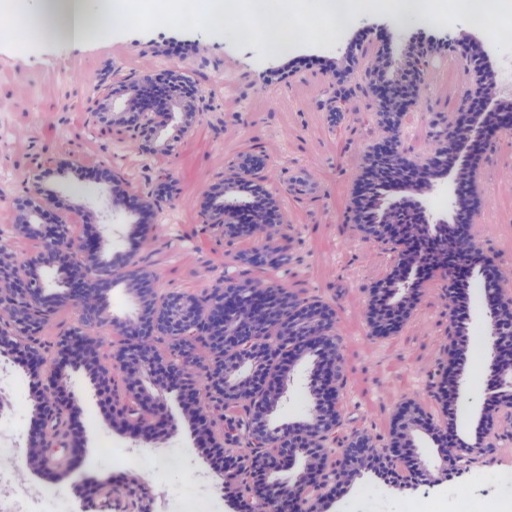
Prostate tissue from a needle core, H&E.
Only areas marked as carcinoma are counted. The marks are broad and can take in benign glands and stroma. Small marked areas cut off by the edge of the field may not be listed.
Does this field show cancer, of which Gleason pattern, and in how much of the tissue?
No carcinoma. Benign prostate.